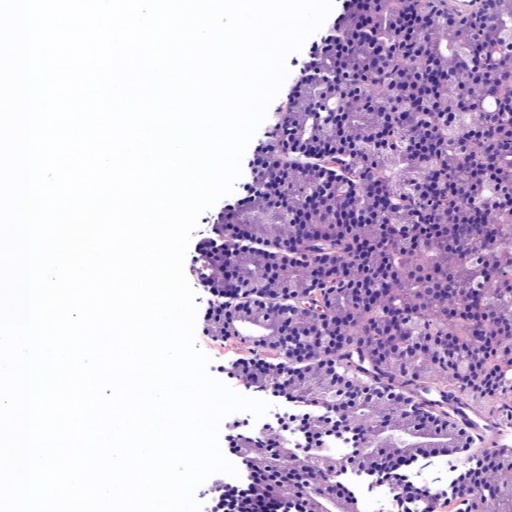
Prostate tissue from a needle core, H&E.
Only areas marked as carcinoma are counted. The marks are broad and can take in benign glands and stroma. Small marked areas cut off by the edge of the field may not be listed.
Diagnosis: adenocarcinoma of the prostate
Gleason pattern 4: about 70% of the tissue
There is a cribriform component.